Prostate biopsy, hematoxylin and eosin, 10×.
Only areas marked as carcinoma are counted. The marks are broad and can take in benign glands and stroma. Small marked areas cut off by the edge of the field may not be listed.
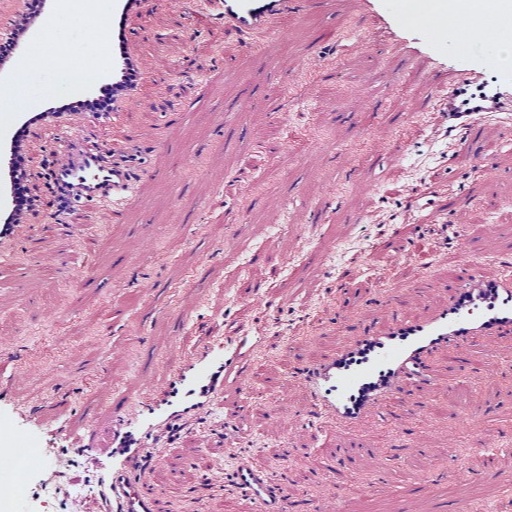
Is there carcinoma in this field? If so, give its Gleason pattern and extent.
Benign prostatic tissue; no carcinoma.